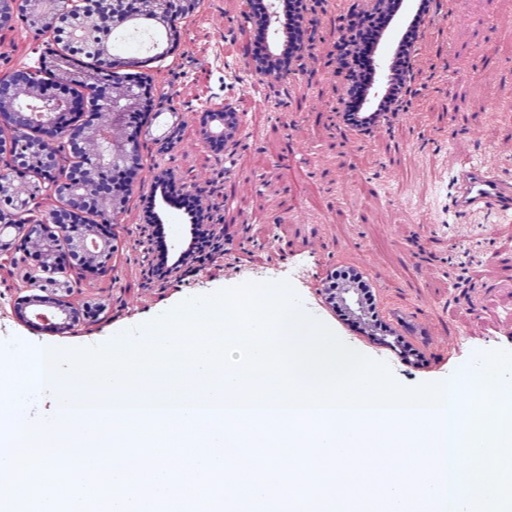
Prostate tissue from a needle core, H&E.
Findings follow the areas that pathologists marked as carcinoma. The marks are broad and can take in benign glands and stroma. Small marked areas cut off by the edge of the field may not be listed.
Adenocarcinoma of the prostate, Gleason pattern 3 in about 25% and pattern 4 in under 5% of the tissue.